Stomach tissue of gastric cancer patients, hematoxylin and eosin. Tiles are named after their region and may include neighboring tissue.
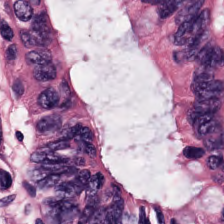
Tumor epithelium.